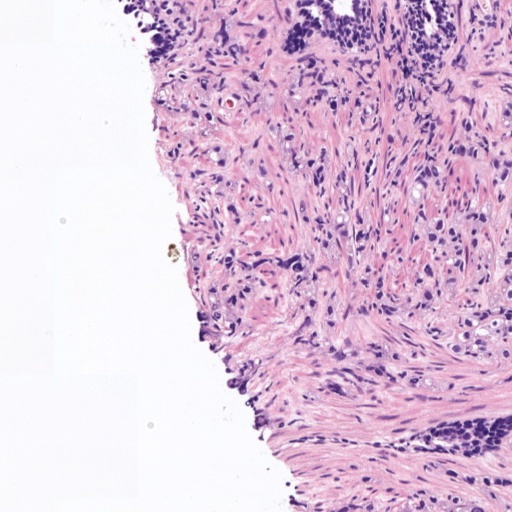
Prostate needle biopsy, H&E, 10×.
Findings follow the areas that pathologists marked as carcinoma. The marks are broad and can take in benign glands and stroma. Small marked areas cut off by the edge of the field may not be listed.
Adenocarcinoma, Gleason pattern 5 in about 65% of the tissue.